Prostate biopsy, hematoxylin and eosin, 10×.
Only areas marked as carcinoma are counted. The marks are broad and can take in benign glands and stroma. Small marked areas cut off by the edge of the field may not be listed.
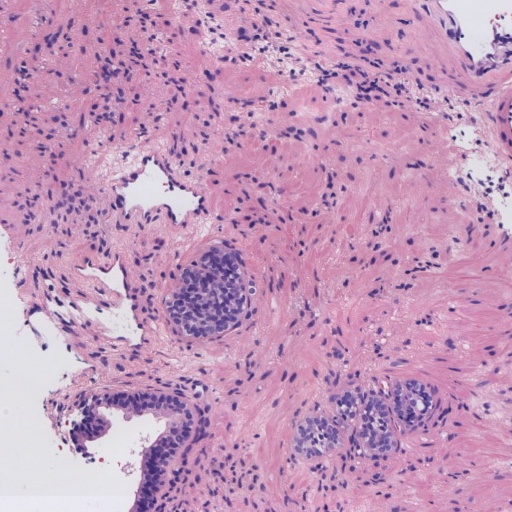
No carcinoma. Benign prostate.